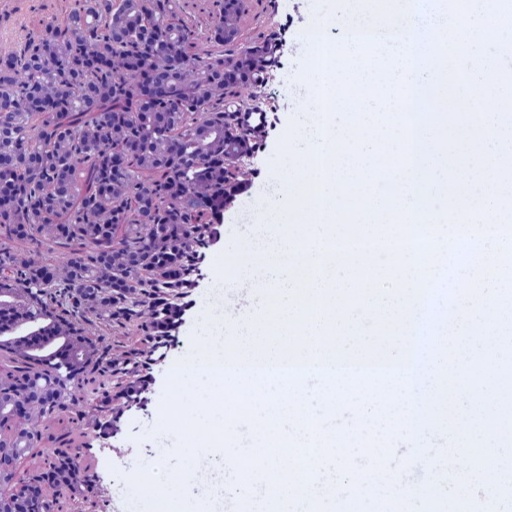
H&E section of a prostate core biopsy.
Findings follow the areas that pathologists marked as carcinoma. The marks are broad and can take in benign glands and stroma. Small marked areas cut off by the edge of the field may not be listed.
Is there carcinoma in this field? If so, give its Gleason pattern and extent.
Yes: adenocarcinoma, Gleason pattern 4.
Pattern 4 in about 75% of the tissue.
Cribriform glands are present.